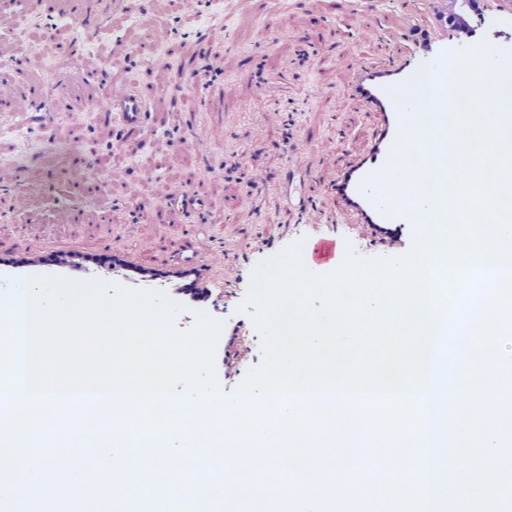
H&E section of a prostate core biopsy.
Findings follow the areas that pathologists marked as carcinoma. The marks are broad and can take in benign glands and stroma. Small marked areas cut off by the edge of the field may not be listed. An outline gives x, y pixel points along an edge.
Prostatic adenocarcinoma, Gleason pattern 4 in under 5% of the tissue.
Pattern 4:
413,0 429,15 454,29 468,30 488,25 489,14 511,17 511,0